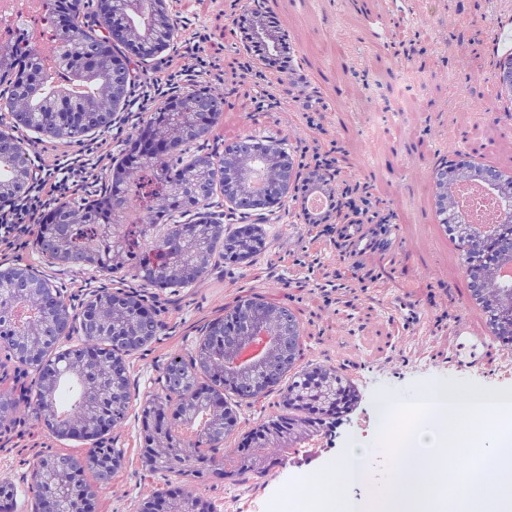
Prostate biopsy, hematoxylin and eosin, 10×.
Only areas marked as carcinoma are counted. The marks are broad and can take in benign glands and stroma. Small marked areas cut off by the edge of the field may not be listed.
Adenocarcinoma of the prostate, Gleason pattern 3 in about 70% of the tissue.